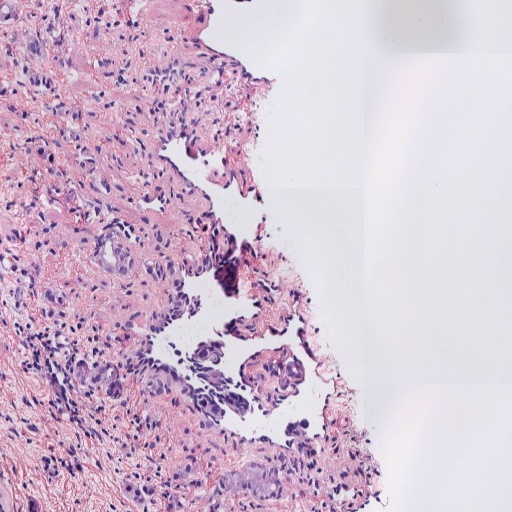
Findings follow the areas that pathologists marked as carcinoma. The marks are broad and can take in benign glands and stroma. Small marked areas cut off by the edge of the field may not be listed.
Prostate needle biopsy, H&E, 10×.
Adenocarcinoma of the prostate, Gleason pattern 5 in about 25% and pattern 3 in under 5% of the tissue.